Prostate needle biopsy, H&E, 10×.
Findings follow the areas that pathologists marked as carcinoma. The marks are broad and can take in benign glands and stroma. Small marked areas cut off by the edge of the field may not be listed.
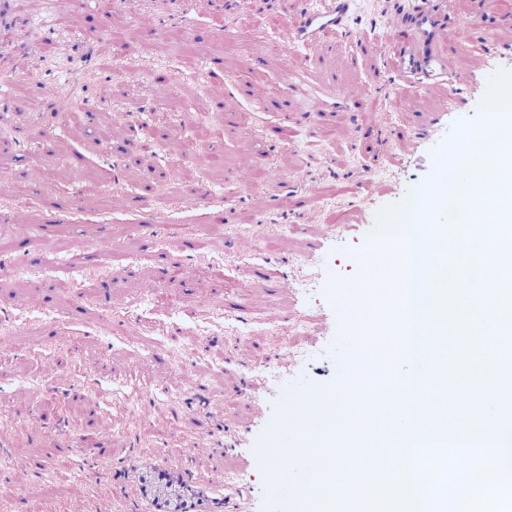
Benign prostatic tissue; no carcinoma.